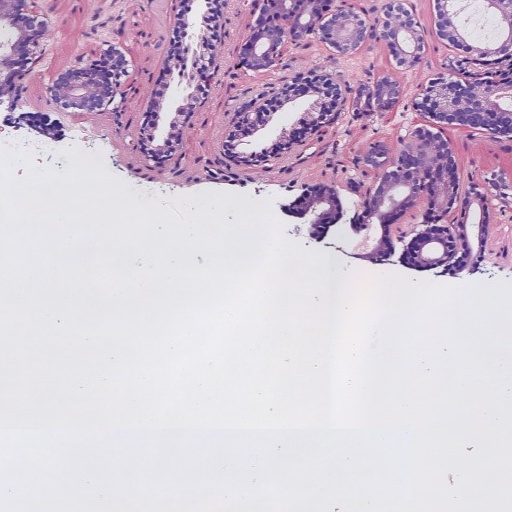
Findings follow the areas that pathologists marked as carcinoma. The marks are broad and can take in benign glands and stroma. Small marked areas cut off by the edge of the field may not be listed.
Prostate needle biopsy, H&E, 10×.
Adenocarcinoma, Gleason pattern 3 in nearly all of the tissue.